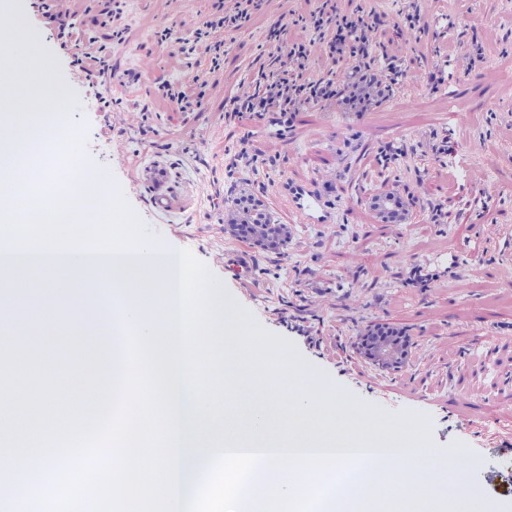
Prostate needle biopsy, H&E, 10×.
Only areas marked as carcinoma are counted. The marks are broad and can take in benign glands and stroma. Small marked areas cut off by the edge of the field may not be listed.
Diagnosis: adenocarcinoma
Gleason pattern 5: about 35% of the tissue
Gleason pattern 3: under 5% of the tissue